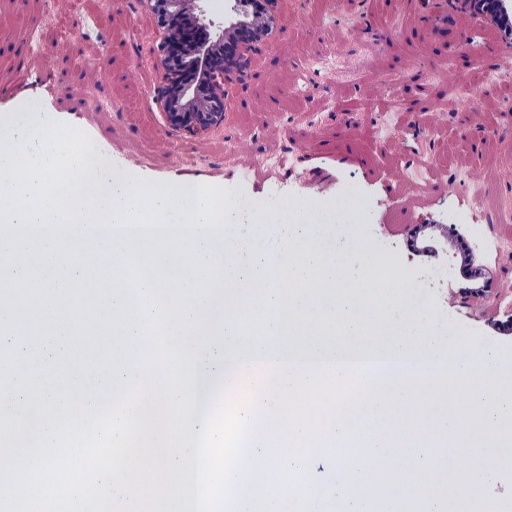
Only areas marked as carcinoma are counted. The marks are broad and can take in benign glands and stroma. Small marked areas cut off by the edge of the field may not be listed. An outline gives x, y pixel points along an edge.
H&E section of a prostate core biopsy.
No carcinoma. Benign prostate.